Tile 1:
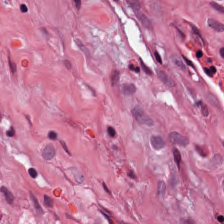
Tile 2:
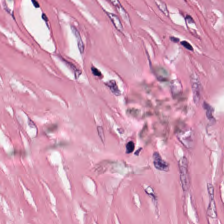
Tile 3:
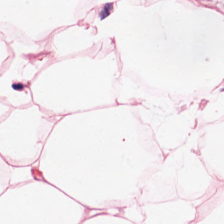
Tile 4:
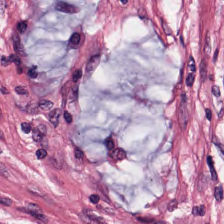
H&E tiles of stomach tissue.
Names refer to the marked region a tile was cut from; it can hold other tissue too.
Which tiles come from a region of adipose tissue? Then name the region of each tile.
Tile 3.
Tile 1: stroma.
Tile 2: muscle.
Tile 3: adipose tissue.
Tile 4: mucus.